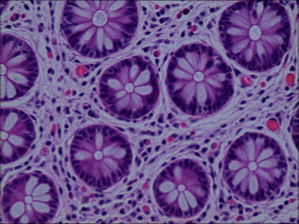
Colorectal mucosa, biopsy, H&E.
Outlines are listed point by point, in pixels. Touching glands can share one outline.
The tissue shows benign colorectal glands without dysplasia.
Crypts:
0,35 0,100 10,100 31,87 37,63 26,42 15,36
18,109 0,109 0,163 20,157 34,138 31,120
52,180 41,173 27,173 10,181 0,195 0,223 49,223 57,208 57,193
66,0 60,31 74,50 102,57 128,44 137,22 134,0
90,125 76,130 70,158 81,178 100,191 127,174 131,149 112,128
139,57 115,63 100,81 99,93 105,110 118,119 139,117 156,102 158,75 155,67
182,158 159,173 153,189 155,199 166,215 189,217 203,208 208,194 208,181 196,162
182,45 171,56 167,69 168,91 185,112 206,116 232,93 230,68 211,47
227,8 219,20 227,55 250,70 262,71 278,64 289,43 287,13 278,0 238,0
246,132 229,148 223,178 238,195 253,200 270,200 278,193 281,179 286,172 286,161 273,139 260,133